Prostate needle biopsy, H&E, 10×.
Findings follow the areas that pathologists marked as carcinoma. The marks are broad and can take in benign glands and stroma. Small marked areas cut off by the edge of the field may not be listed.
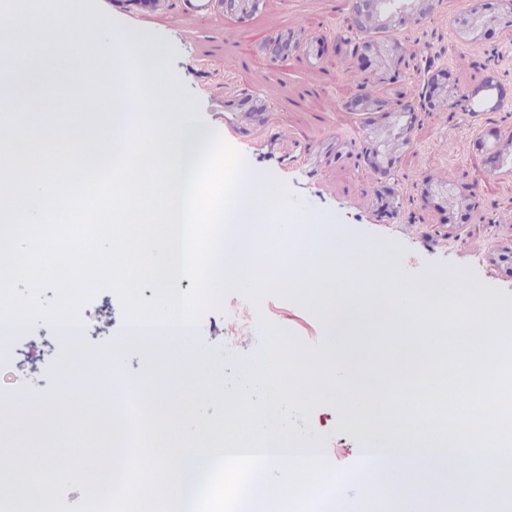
Diagnosis: prostatic adenocarcinoma
Gleason pattern 3: about 75% of the tissue